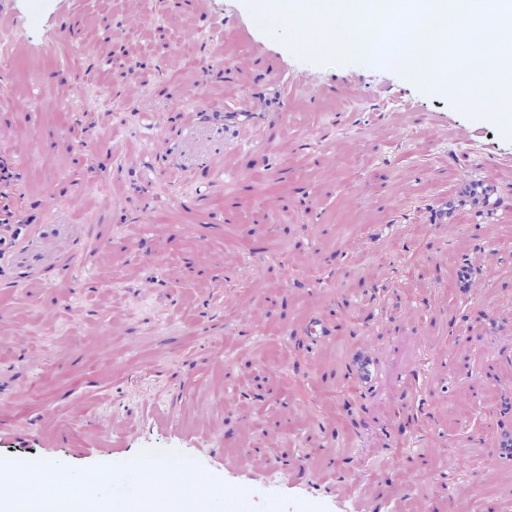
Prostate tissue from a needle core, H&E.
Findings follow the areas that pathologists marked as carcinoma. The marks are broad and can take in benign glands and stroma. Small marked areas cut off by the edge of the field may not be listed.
Benign prostatic tissue; no carcinoma.